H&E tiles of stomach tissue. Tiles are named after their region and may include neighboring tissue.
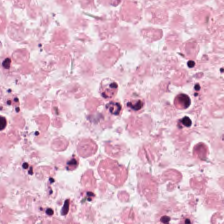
Tissue type: debris.